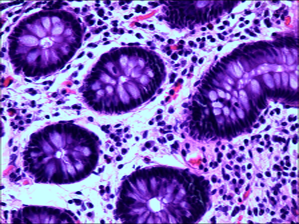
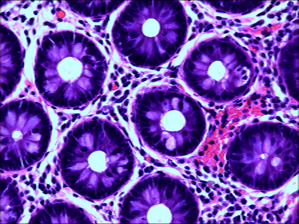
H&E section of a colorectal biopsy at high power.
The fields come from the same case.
Findings: bland colorectal crypts without dysplasia.